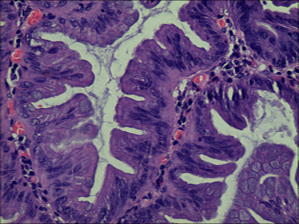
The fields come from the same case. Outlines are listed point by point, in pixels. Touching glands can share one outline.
Colorectal mucosa, biopsy, H&E.
Epithelium in the picture above:
0,0 0,223 50,223 49,214 39,205 21,173 20,158 8,126 6,103 10,93 6,74 17,13 12,0
38,185 66,223 108,223 159,169 173,89 224,56 216,20 229,14 285,66 298,61 298,0 26,0 44,15 23,40 15,109
298,93 256,75 206,88 191,109 195,137 174,153 173,195 135,210 131,223 298,223
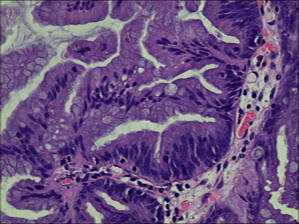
Epithelium in the picture above:
0,0 0,223 163,223 138,189 110,178 67,189 53,171 205,172 234,140 262,37 256,0
197,222 197,223 239,223 237,215 228,207 224,205 217,204 212,205 210,209
271,0 280,6 282,76 250,150 259,180 247,194 246,223 298,223 298,0
Diagnosis: serrated adenoma.